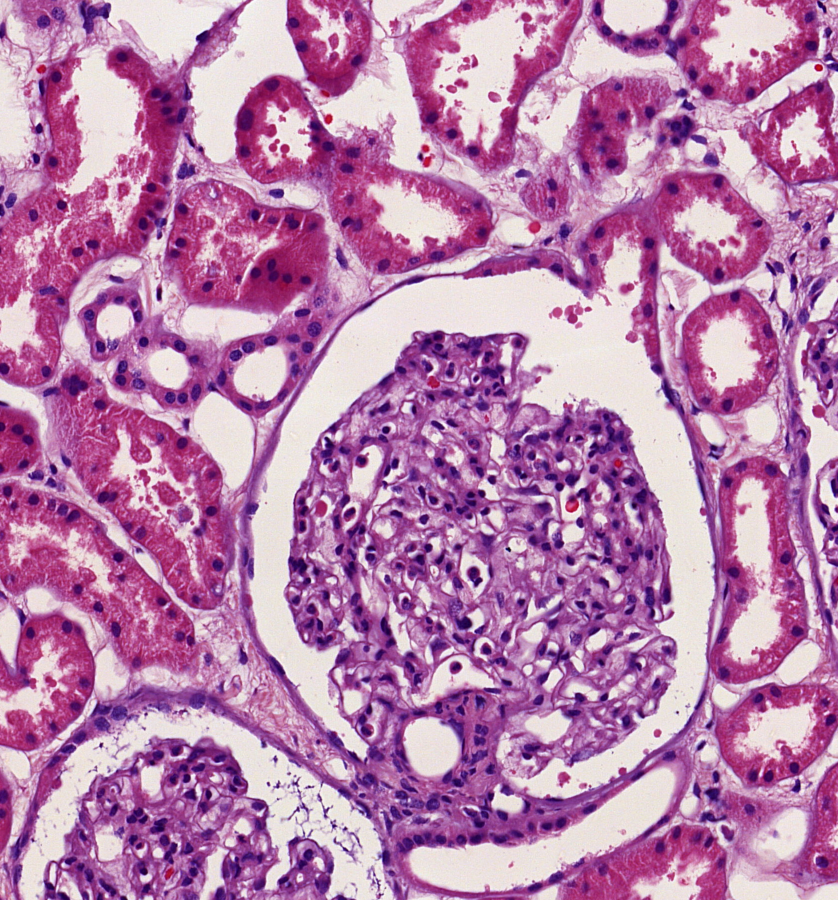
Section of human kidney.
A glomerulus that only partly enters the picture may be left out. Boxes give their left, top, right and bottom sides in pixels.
Non-sclerosed glomerulus: left=24, top=671, right=406, bottom=899 (cut by the edge)
Non-sclerosed glomerulus: left=222, top=249, right=747, bottom=818
2 glomeruli, none sclerotic.